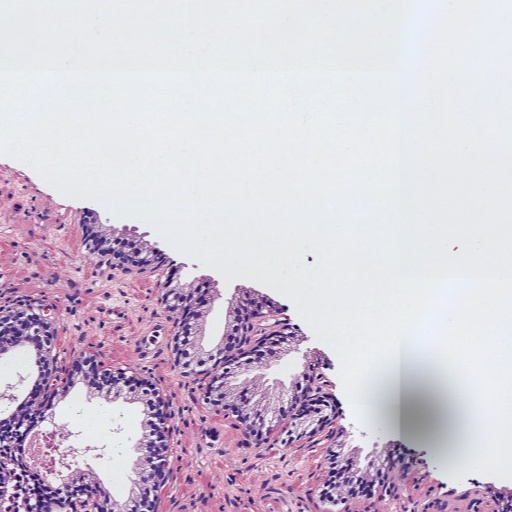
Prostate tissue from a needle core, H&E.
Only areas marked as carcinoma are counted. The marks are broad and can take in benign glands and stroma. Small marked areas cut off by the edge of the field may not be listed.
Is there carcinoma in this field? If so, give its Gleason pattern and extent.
No carcinoma. Benign prostate.